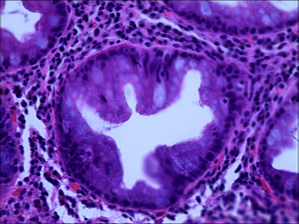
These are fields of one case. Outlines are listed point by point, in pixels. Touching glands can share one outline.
Colorectal biopsy, H&E, 400×.
Glands in the picture above:
0,0 0,71 40,60 64,29 67,14 62,0
2,99 0,99 0,186 14,176 20,160 18,141 13,135 8,108
109,47 80,64 58,92 55,122 66,171 106,201 166,208 227,139 236,67 179,50
164,0 177,15 227,34 275,32 298,23 298,0
295,94 277,112 259,141 258,159 272,188 298,199 298,94
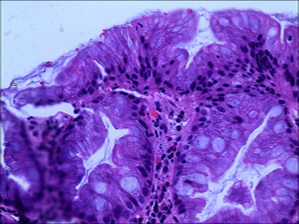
Glands in the picture above:
0,100 0,203 28,211 43,196 42,171 24,121
14,97 17,105 72,101 120,72 133,83 152,75 182,94 197,89 203,98 171,186 181,223 288,223 298,208 298,129 272,89 279,66 298,96 298,27 285,28 281,42 279,24 260,11 149,13 87,45 55,86
141,98 112,92 75,110 77,116 58,148 57,189 67,220 117,223 143,207 150,192 155,134
Impression: serrated adenoma.